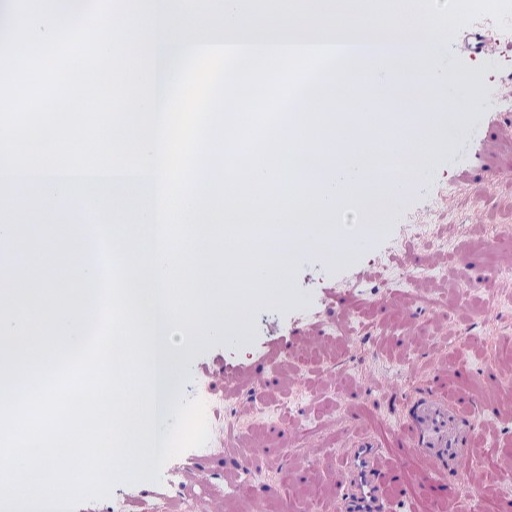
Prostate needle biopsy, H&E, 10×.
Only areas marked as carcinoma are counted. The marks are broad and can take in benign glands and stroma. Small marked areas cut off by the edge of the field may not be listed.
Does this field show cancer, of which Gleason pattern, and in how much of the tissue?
Benign prostatic tissue; no carcinoma.